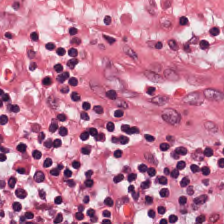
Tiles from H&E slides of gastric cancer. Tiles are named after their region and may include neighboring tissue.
Lymphocyte aggregate.
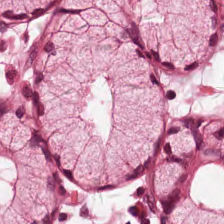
Normal mucosa.
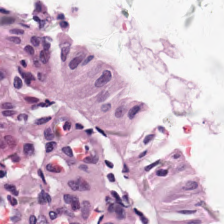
Normal mucosa.
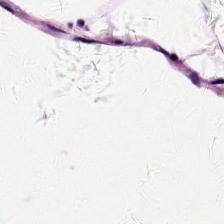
Adipose tissue.
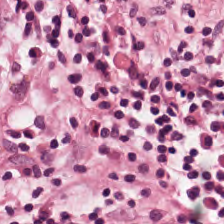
Lymphocyte aggregate.
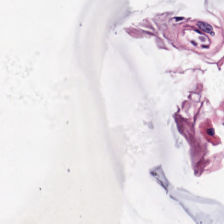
Mucus.
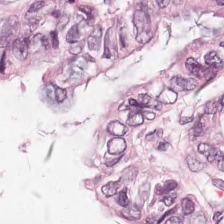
Tumor epithelium.
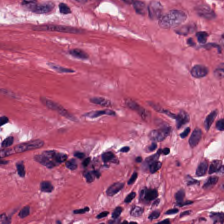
Muscle.